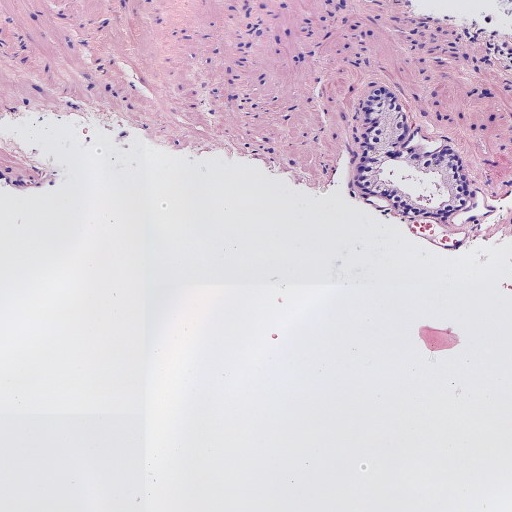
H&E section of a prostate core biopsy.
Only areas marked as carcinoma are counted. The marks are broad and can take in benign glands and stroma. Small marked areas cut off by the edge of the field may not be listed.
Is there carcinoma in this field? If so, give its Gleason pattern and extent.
No carcinoma. Benign prostate.